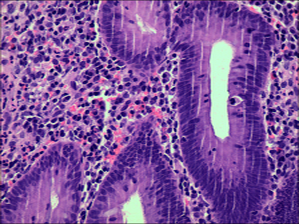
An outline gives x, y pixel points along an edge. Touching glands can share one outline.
Colorectal biopsy, H&E, 400×.
Epithelium:
80,148 68,141 51,146 0,203 0,223 76,223 82,188 78,182
151,117 138,126 111,167 87,223 190,223 187,207 176,198 174,175 160,152
107,0 103,6 102,32 115,56 145,69 158,65 163,60 168,35 169,0
187,0 170,43 184,52 182,153 195,185 213,199 218,223 257,223 270,178 257,97 275,36 243,5
298,168 287,179 286,185 278,189 269,212 271,223 298,223
Diagnosis: low-grade dysplasia (intraepithelial neoplasia).